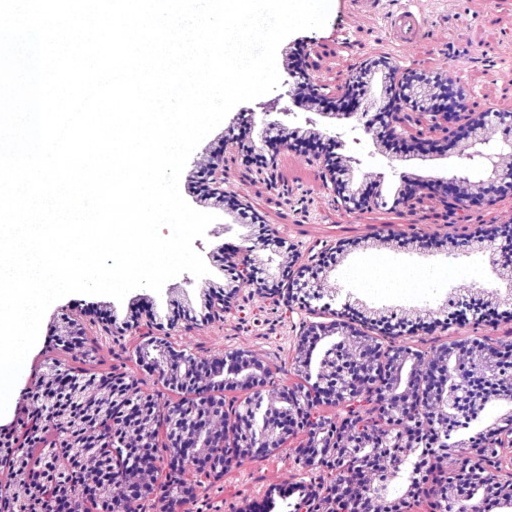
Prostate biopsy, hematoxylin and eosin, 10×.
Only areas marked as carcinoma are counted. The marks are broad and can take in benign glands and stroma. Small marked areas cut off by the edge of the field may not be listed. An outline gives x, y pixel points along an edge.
Prostatic adenocarcinoma, Gleason pattern 4 in about 45% of the tissue.
Pattern 4:
0,511 222,511 256,500 314,419 314,392 250,349 201,352 155,333 106,349 59,311 19,408 0,424
298,339 293,363 323,403 285,472 319,491 308,511 511,511 511,339 400,346 329,319